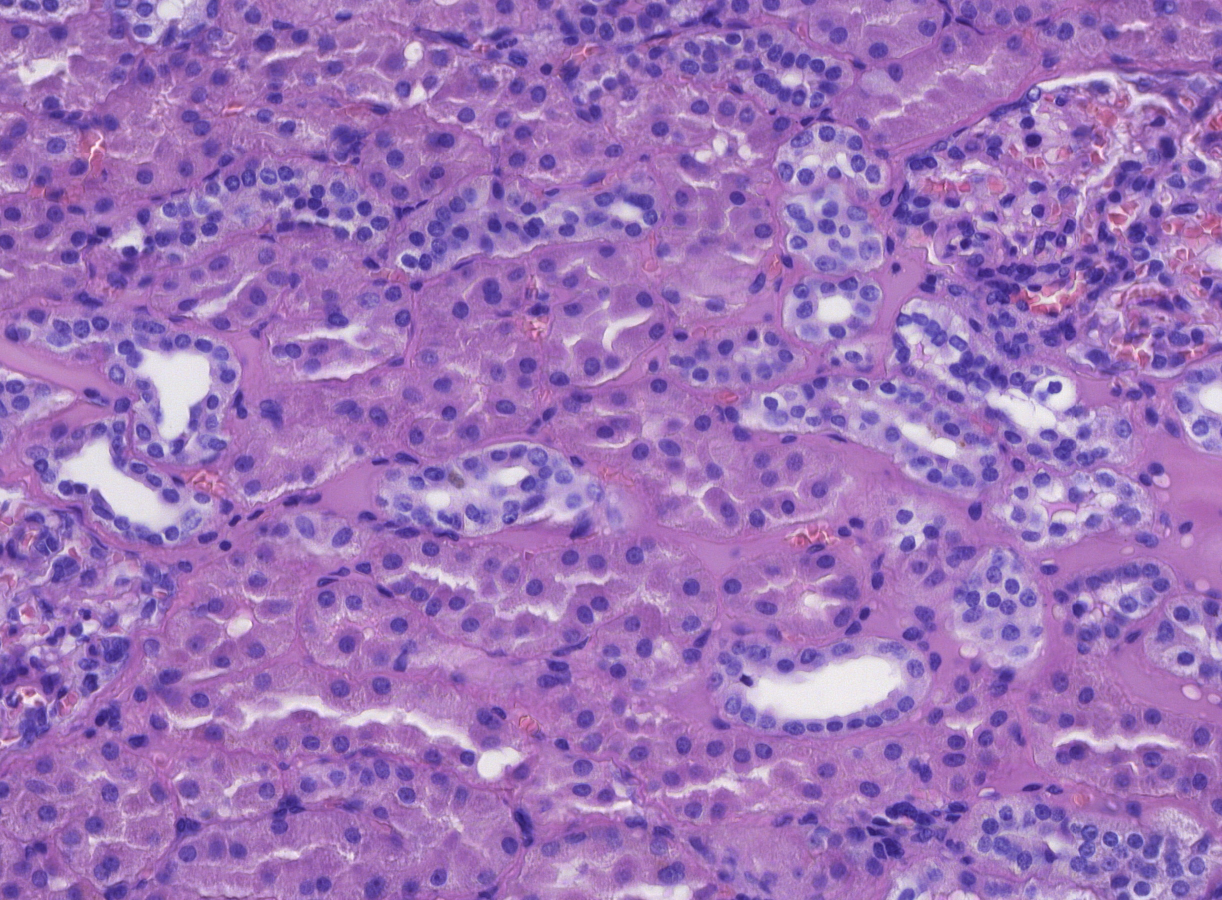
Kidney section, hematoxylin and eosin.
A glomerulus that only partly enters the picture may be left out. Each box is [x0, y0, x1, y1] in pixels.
2 glomeruli, none sclerosed.
Normal:
- [0, 482, 164, 766] (cut by the edge)
- [901, 68, 1221, 386] (cut by the edge)